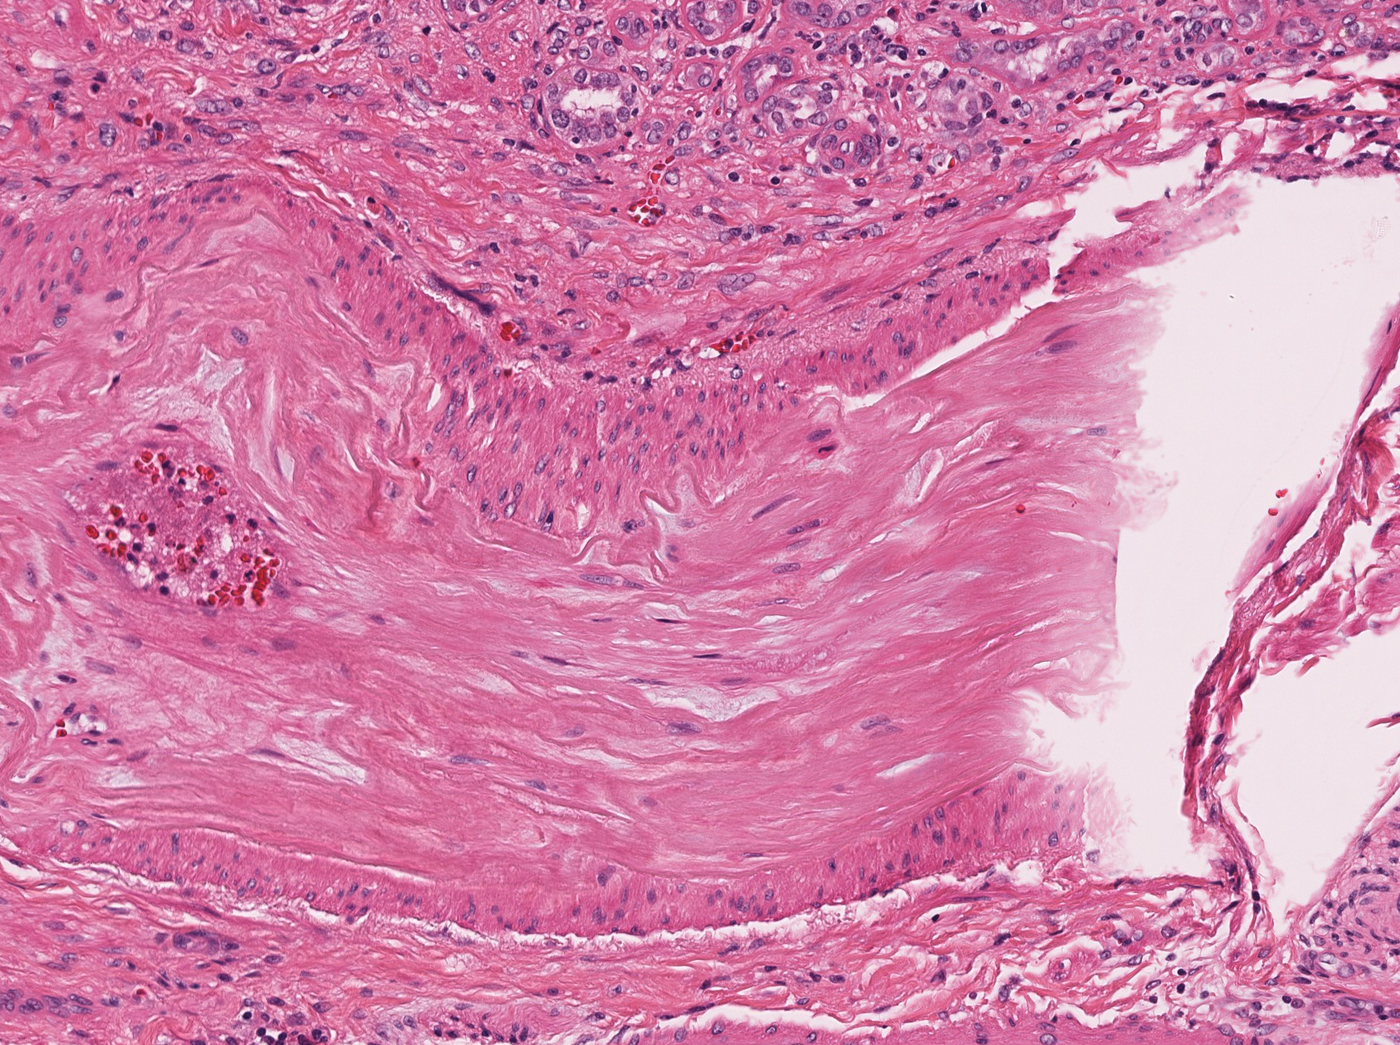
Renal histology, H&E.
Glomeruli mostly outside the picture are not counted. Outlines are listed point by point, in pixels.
One normal glomerulus.
Normal:
- (111, 465) (83, 540) (127, 606) (200, 629) (278, 608) (309, 536) (258, 473) (185, 440)